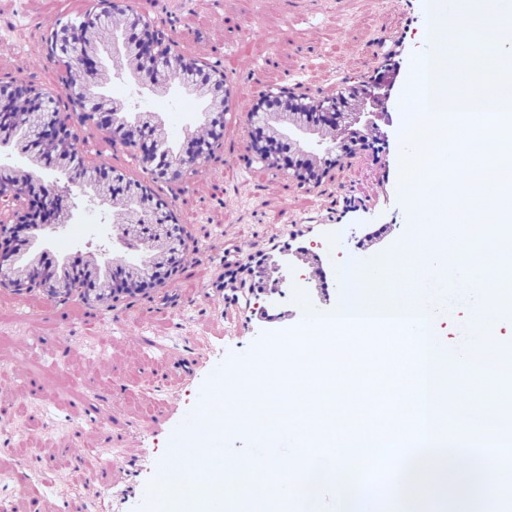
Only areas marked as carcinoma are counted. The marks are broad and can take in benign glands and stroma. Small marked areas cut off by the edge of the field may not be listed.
Prostate needle biopsy, H&E, 10×.
Benign prostatic tissue; no carcinoma.